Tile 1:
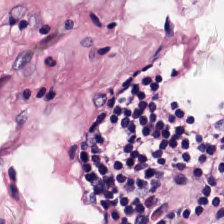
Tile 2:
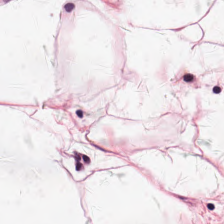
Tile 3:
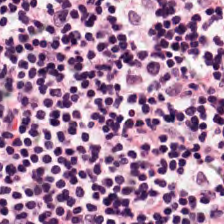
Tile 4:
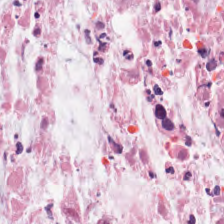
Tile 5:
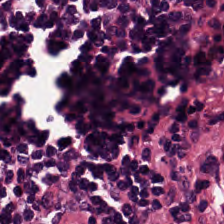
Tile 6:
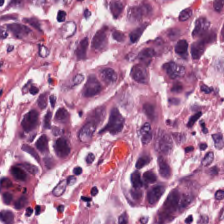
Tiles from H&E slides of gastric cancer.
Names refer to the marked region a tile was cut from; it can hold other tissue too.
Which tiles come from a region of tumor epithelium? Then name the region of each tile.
Tile 6.
Tile 1: lymphocyte aggregate.
Tile 2: adipose tissue.
Tile 3: lymphocyte aggregate.
Tile 4: debris.
Tile 5: lymphocyte aggregate.
Tile 6: tumor epithelium.